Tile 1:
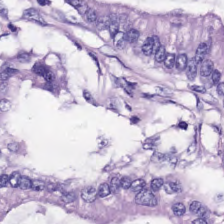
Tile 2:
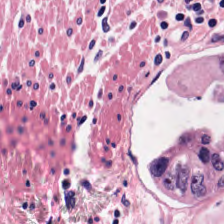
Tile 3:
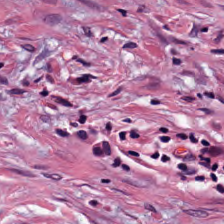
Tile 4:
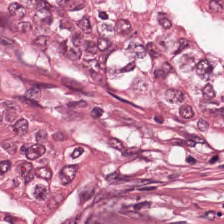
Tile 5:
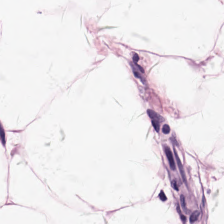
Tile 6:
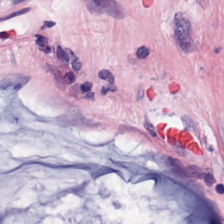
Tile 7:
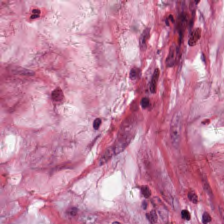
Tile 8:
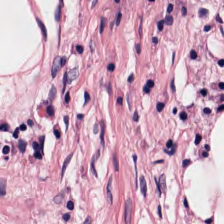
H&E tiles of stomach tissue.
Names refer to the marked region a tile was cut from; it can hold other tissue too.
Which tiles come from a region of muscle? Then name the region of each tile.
None of them.
Tile 1: tumor epithelium.
Tile 2: debris.
Tile 3: stroma.
Tile 4: tumor epithelium.
Tile 5: adipose tissue.
Tile 6: mucus.
Tile 7: stroma.
Tile 8: stroma.